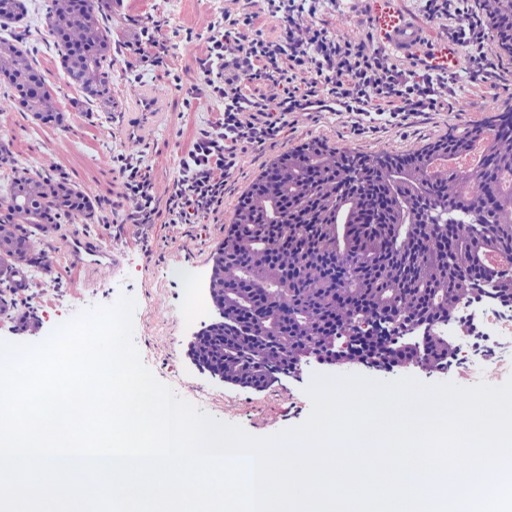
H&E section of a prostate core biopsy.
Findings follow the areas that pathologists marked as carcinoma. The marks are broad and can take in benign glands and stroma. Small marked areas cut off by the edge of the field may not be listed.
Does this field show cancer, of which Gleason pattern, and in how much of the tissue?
Yes: adenocarcinoma of the prostate, Gleason pattern 4.
Pattern 4 in about 50% of the tissue.
There is a cribriform component.